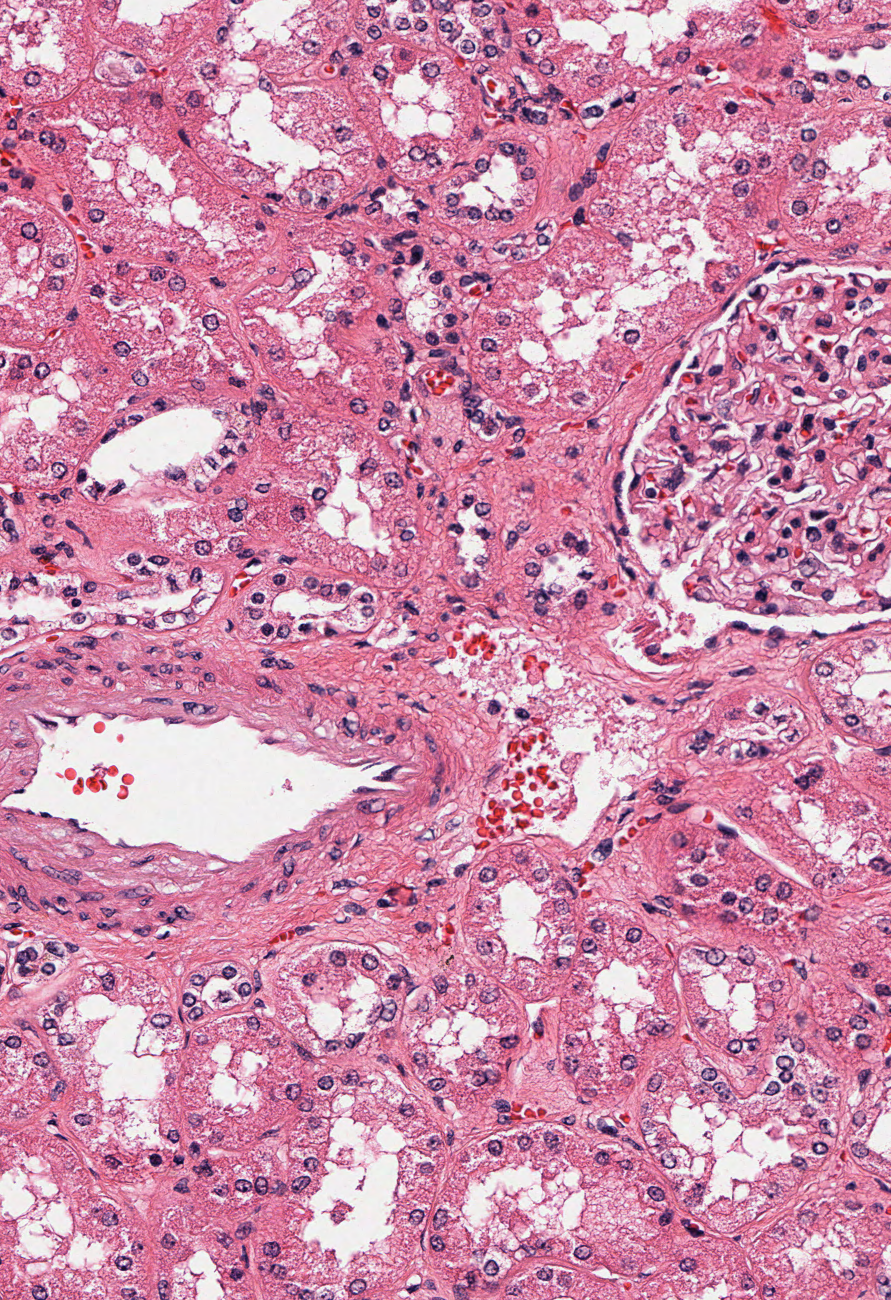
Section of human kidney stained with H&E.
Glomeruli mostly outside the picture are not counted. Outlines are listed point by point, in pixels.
One normal glomerulus.
Normal:
- 890,246 751,259 643,353 588,480 629,616 748,648 890,647 (cut by the edge)